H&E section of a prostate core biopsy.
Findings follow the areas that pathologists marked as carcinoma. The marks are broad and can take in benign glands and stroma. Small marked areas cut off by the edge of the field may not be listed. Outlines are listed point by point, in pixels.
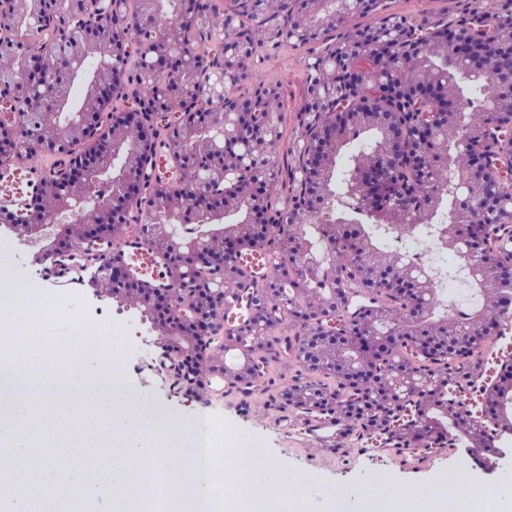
Adenocarcinoma, Gleason pattern 4 in nearly all of the tissue.
Pattern 4:
0,0 0,226 135,315 181,398 345,467 510,451 511,0